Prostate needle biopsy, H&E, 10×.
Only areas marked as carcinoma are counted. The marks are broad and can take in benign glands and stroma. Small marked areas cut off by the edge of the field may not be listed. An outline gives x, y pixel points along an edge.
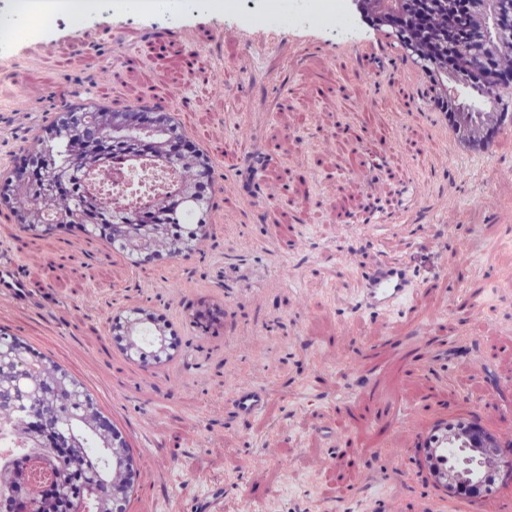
Adenocarcinoma of the prostate, Gleason pattern 4 in about 20% and pattern 3 in about 5% of the tissue.
Cribriform glands are present.
Pattern 4:
(0, 326) (0, 511) (129, 511) (139, 472) (125, 433) (98, 397)
(8, 160) (2, 193) (21, 233) (82, 231) (126, 266) (192, 256) (215, 206) (211, 157) (165, 113) (81, 101)
Pattern 3:
(104, 328) (117, 345) (117, 351) (121, 359) (131, 368) (143, 373) (161, 373) (170, 369) (177, 360) (185, 360) (195, 367) (247, 389) (260, 392) (269, 397) (280, 397) (296, 402) (295, 396) (281, 391) (275, 384) (264, 378) (254, 376) (221, 362) (201, 359) (190, 352) (176, 339) (157, 311) (143, 300) (132, 300) (125, 305) (119, 316) (120, 322) (117, 324) (116, 331) (109, 324)
(511, 446) (472, 415) (461, 417) (456, 424) (450, 422) (431, 424) (419, 437) (380, 424) (364, 422) (365, 427) (371, 431) (416, 448) (426, 463) (425, 470) (423, 468) (402, 470) (395, 473) (390, 480) (379, 481) (374, 487) (387, 486) (394, 482) (426, 484) (462, 499) (483, 502) (509, 489)